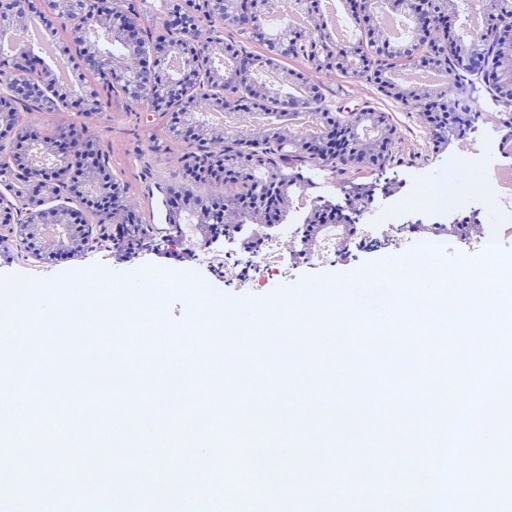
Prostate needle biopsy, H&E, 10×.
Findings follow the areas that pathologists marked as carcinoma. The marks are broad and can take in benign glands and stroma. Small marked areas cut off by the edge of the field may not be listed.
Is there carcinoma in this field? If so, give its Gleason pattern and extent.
Yes: prostatic adenocarcinoma, Gleason pattern 3.
Pattern 3 in nearly all of the tissue.